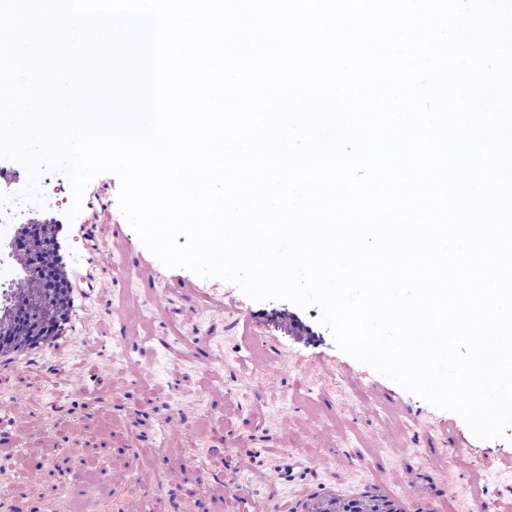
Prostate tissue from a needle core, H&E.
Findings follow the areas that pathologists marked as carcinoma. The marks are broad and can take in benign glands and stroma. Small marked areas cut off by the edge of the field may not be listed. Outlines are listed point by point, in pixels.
Adenocarcinoma of the prostate, Gleason pattern 3 in about 10% of the tissue.
Pattern 3:
465,510 447,483 434,472 399,456 373,453 337,471 327,471 278,489 249,511